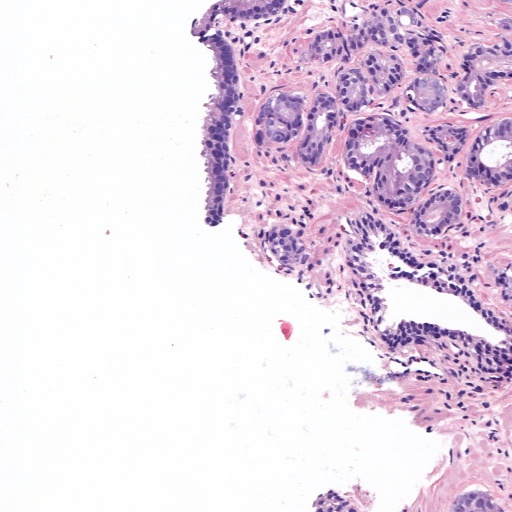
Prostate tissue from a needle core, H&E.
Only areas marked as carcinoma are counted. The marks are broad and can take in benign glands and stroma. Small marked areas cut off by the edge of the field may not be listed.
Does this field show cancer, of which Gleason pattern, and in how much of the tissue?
Yes: prostatic adenocarcinoma, Gleason patterns 4 and 3.
Pattern 4 in about 20% and pattern 3 in about 10% of the tissue.